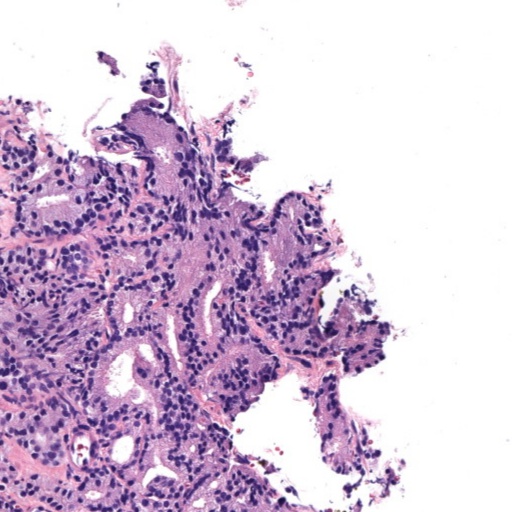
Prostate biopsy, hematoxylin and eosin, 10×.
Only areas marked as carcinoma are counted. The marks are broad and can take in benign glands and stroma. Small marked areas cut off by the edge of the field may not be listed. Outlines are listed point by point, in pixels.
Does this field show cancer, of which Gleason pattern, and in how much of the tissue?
Yes: prostatic adenocarcinoma, Gleason pattern 4.
Pattern 4 in about 75% of the tissue.
Pattern 4:
(5, 142) (15, 227) (0, 239) (0, 503) (271, 511) (247, 469) (257, 472) (233, 459) (232, 419) (281, 367) (320, 356) (329, 240) (312, 204) (281, 195) (253, 225) (220, 209) (205, 147) (164, 112) (122, 115) (130, 171) (32, 163) (35, 149)